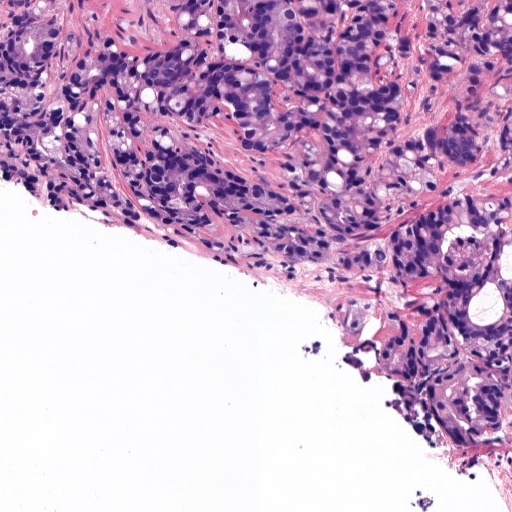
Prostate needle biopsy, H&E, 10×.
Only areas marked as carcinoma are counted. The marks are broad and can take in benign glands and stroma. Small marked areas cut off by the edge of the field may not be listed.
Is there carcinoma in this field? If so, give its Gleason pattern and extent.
Yes: adenocarcinoma, Gleason pattern 4.
Pattern 4 in about 20% of the tissue.
No cribriform glands.